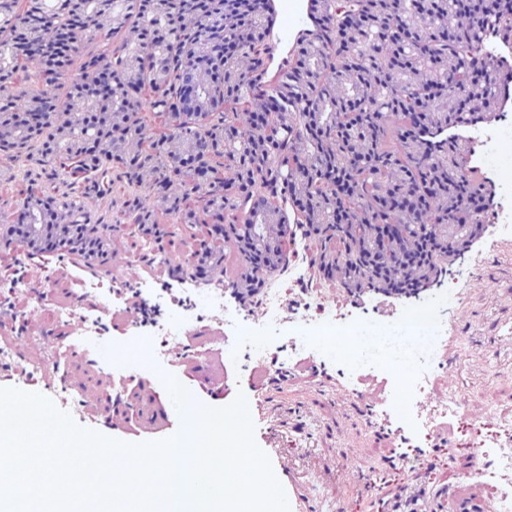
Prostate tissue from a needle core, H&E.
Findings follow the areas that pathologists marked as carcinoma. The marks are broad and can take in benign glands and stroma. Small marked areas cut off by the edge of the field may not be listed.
Diagnosis: adenocarcinoma of the prostate
Gleason pattern 4: about 80% of the tissue
No cribriform glands.